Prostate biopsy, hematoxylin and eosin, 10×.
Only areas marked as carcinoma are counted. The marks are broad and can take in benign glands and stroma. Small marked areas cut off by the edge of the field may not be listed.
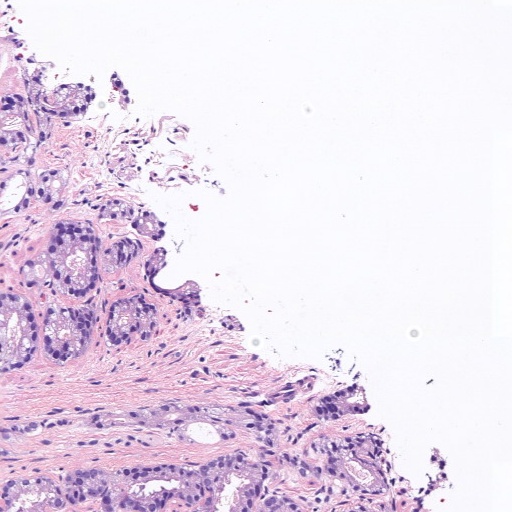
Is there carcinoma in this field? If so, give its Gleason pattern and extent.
Yes: prostatic adenocarcinoma, Gleason pattern 3.
Pattern 3 in about 70% of the tissue.